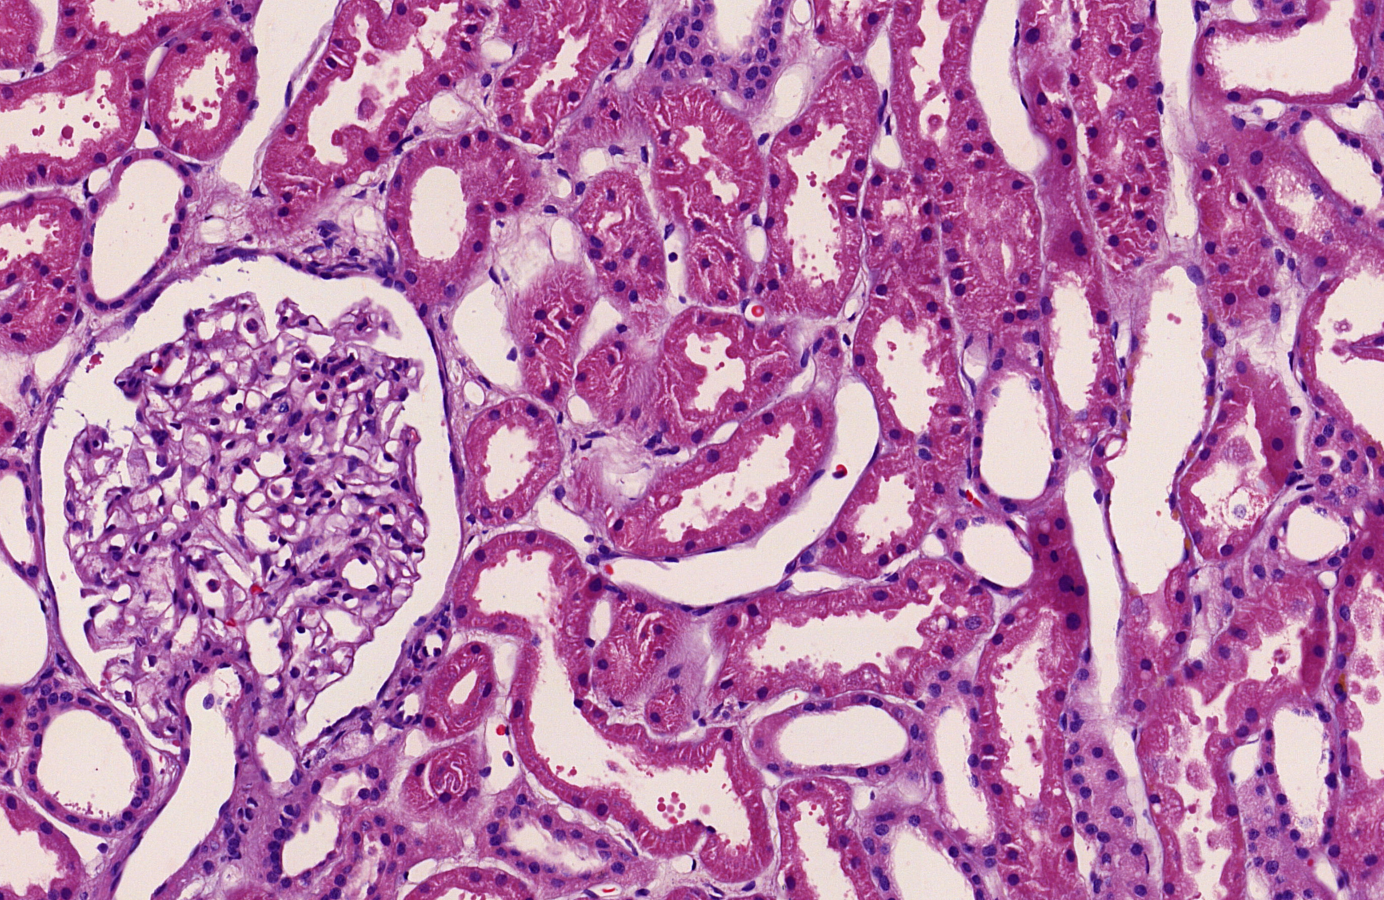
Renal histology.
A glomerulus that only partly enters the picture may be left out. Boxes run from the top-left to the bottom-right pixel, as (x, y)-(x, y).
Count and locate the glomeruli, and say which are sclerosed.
One normal glomerulus.
Normal:
- (30, 243)-(477, 763)